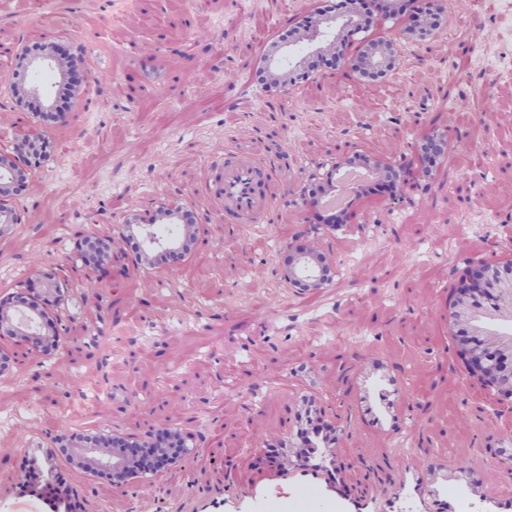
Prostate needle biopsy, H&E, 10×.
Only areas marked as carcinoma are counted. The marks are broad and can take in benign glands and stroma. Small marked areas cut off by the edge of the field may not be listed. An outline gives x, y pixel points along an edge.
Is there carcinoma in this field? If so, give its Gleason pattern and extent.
Yes: prostatic adenocarcinoma, Gleason pattern 3.
Pattern 3 in about 35% of the tissue.
Pattern 3:
77,27 17,32 0,53 0,109 6,120 21,126 0,146 0,255 21,239 29,198 54,173 69,118 88,92 92,51
449,0 311,2 285,26 265,32 242,58 240,84 250,103 232,114 191,171 153,202 111,217 106,232 76,253 40,255 12,285 0,288 0,413 15,441 15,487 22,506 37,511 67,507 76,471 105,491 145,500 205,467 211,457 205,417 176,411 158,420 78,420 33,400 10,366 54,353 63,318 95,291 136,273 168,277 179,272 196,249 200,185 248,126 272,104 300,104 344,82 356,91 390,87 407,51 427,49 449,22
511,102 420,136 416,142 384,141 335,156 313,173 313,183 301,198 297,235 279,256 274,281 315,313 320,331 342,365 319,370 305,365 282,377 282,391 291,402 275,418 278,462 293,478 320,482 327,493 345,493 343,443 366,440 392,448 407,436 401,403 409,387 408,370 403,363 378,353 351,311 334,292 323,287 336,276 328,245 386,198 440,187 448,160 459,145 476,131 511,116